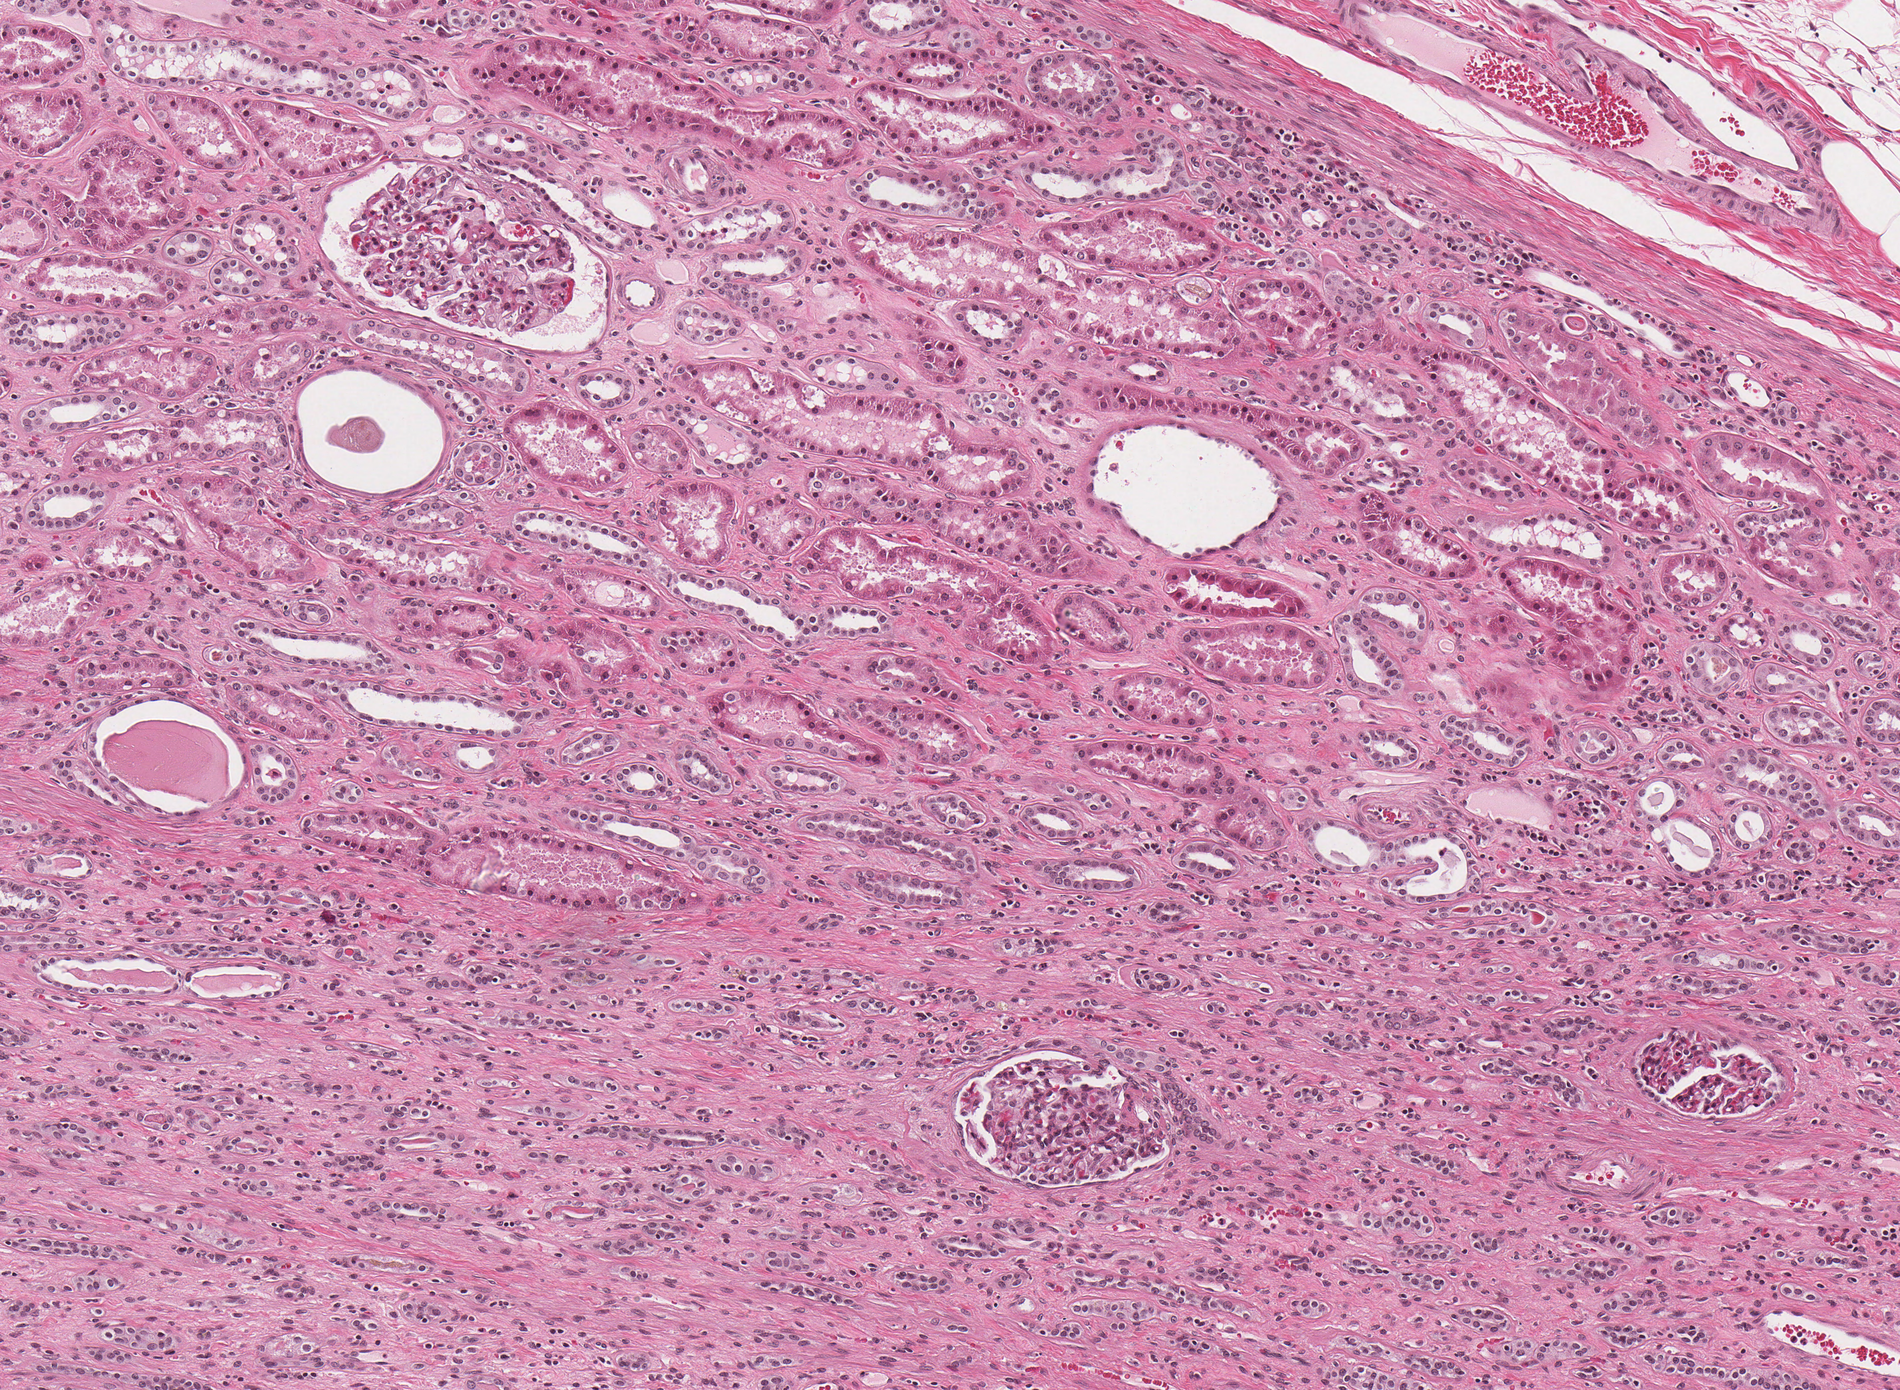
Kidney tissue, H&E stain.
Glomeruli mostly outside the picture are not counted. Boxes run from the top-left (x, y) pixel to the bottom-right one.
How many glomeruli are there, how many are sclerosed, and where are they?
3 glomeruli, none sclerosed.
Normal:
- (310, 152) to (622, 365)
- (943, 1041) to (1183, 1193)
- (1632, 1020) to (1792, 1124)